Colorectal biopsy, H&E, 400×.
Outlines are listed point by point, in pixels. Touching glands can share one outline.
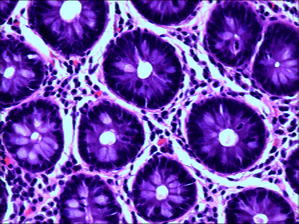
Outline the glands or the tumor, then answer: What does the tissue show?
Glands:
17,0 0,0 0,23 4,22 9,17
12,36 0,40 0,109 29,96 47,73 47,67 35,52
23,103 0,122 0,138 25,172 49,173 63,146 58,107 47,100
28,8 31,27 67,58 83,55 108,21 105,0 31,0
55,199 61,214 60,223 117,223 120,207 110,187 98,176 72,176 60,197
103,101 81,115 78,148 91,170 110,171 132,161 144,137 133,113
128,30 106,47 105,79 127,102 159,108 182,86 183,74 174,48 151,31
131,0 147,20 166,25 177,25 189,14 194,14 197,0
156,153 137,173 132,193 140,216 151,223 167,223 190,208 195,184 178,162
209,95 192,104 186,125 189,147 210,168 235,174 258,159 265,148 263,122 243,102
226,0 222,5 216,5 206,24 210,50 227,66 237,66 249,61 262,25 249,4 243,0
226,206 227,223 298,223 287,202 275,191 264,188 232,194
272,24 256,55 252,77 273,95 292,95 298,92 298,30 287,24
296,149 283,163 286,166 286,180 298,193 298,149
Bland colorectal crypts without dysplasia.